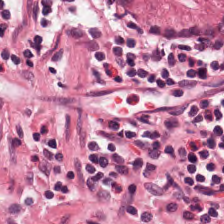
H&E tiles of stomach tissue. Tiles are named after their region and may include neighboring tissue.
Lymphocyte aggregate.
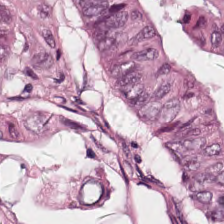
Tumor epithelium.
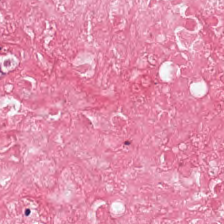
Debris.
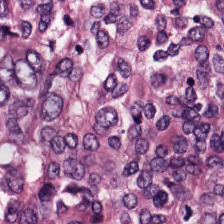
Tumor epithelium.